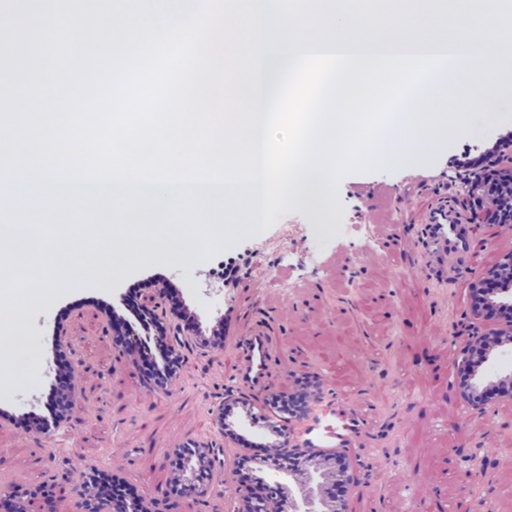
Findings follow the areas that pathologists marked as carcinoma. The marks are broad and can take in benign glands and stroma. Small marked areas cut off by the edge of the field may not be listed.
Prostate tissue from a needle core, H&E.
No carcinoma. Benign prostate.